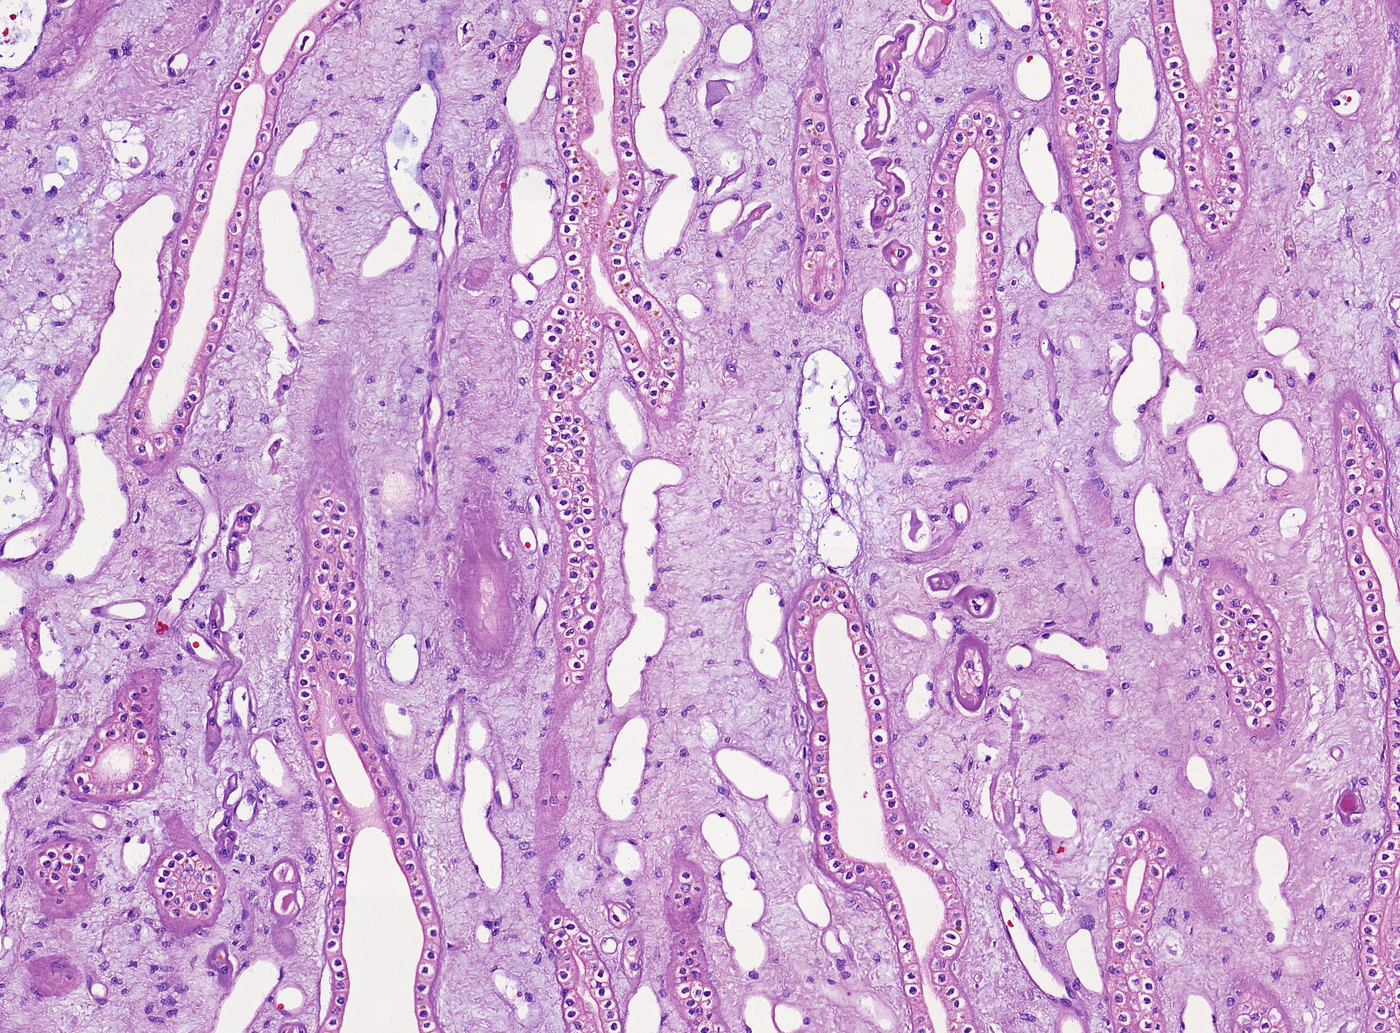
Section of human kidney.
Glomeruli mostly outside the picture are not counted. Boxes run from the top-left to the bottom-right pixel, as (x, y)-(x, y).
This field holds no glomerulus.